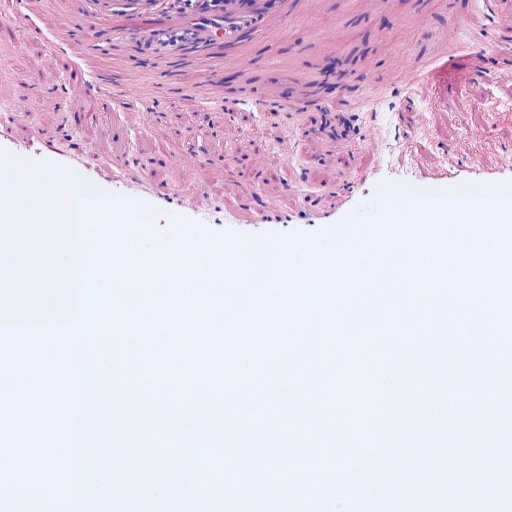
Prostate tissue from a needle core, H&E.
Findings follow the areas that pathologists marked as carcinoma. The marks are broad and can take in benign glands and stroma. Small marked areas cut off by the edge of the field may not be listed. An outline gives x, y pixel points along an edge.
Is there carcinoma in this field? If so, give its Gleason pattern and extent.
Benign prostatic tissue; no carcinoma.